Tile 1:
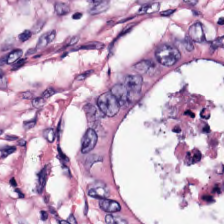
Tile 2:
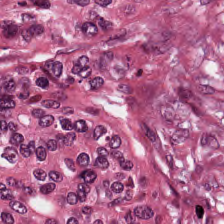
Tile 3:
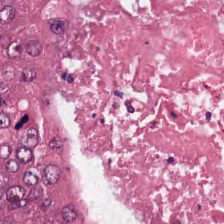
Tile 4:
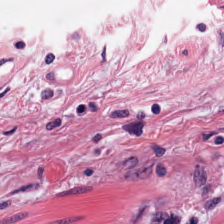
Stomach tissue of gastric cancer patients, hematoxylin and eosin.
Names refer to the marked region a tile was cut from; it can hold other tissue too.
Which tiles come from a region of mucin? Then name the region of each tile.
None of them.
Tile 1: tumor epithelium.
Tile 2: tumor epithelium.
Tile 3: debris.
Tile 4: stroma.